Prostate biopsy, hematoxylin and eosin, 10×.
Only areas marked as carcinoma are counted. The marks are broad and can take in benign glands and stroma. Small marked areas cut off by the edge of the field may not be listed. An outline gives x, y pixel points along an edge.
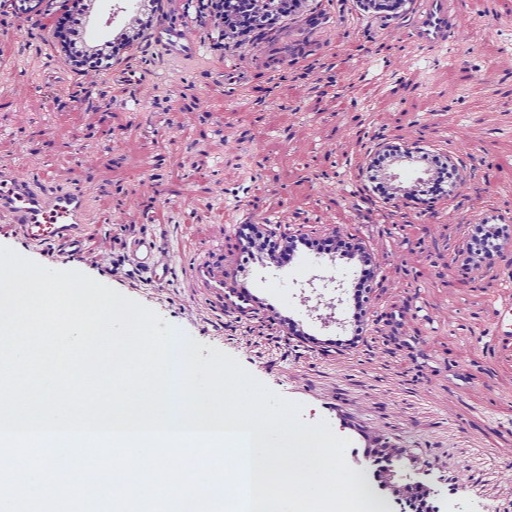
No carcinoma. Benign prostate.